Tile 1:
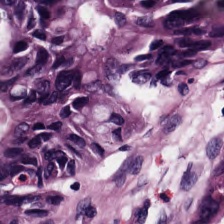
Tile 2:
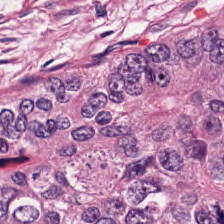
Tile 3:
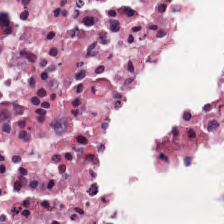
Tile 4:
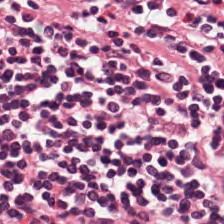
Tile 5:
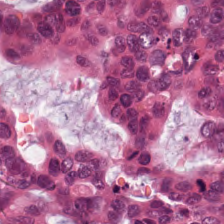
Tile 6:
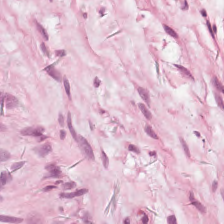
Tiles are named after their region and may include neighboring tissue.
Gastric cancer specimens, H&E, small tiles scanned at 20×.
Tile 1: tumor epithelium.
Tile 2: tumor epithelium.
Tile 3: debris.
Tile 4: lymphocyte aggregate.
Tile 5: tumor epithelium.
Tile 6: stroma.